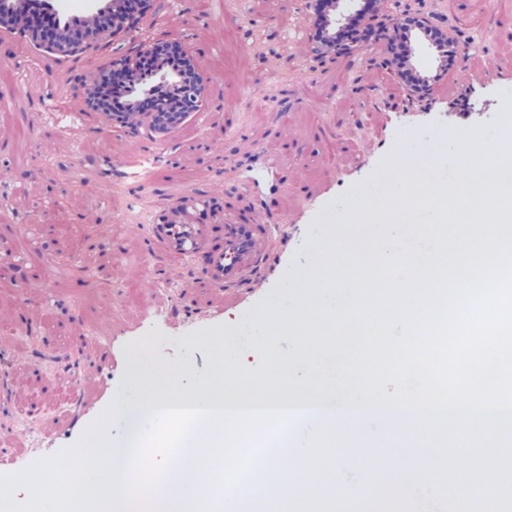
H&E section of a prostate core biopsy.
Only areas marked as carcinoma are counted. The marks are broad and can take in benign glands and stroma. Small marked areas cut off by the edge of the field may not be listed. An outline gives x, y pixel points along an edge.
No carcinoma. Benign prostate.